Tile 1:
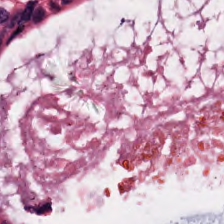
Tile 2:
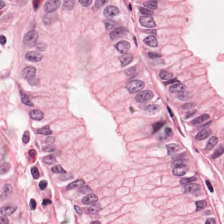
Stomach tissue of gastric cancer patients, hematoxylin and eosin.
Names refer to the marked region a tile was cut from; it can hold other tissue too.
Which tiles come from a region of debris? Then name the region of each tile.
None of them.
Tile 1: mucin.
Tile 2: normal gastric mucosa.